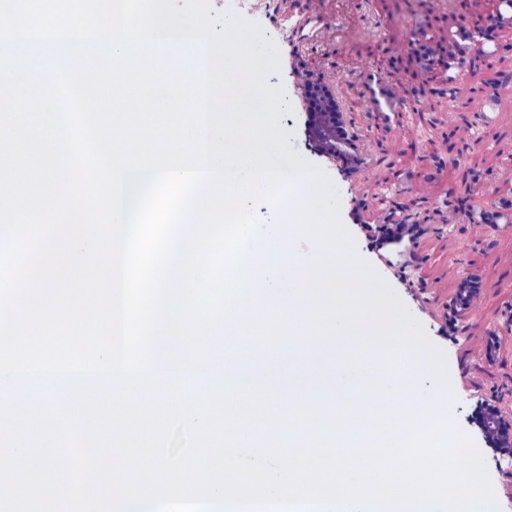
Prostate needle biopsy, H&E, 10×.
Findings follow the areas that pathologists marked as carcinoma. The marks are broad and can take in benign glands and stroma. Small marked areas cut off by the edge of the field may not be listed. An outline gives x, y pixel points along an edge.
Adenocarcinoma, Gleason pattern 4 in about 90% of the tissue.
Pattern 4:
256,0 345,201 476,333 476,374 511,447 511,0